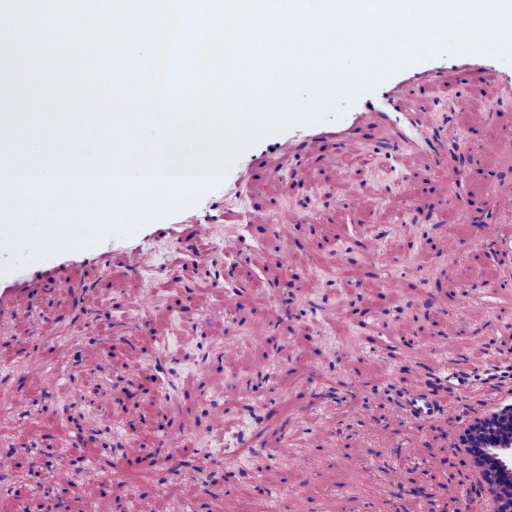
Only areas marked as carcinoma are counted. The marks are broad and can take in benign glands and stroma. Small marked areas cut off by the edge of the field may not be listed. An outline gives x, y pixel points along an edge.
Prostate biopsy, hematoxylin and eosin, 10×.
Benign prostatic tissue; no carcinoma.